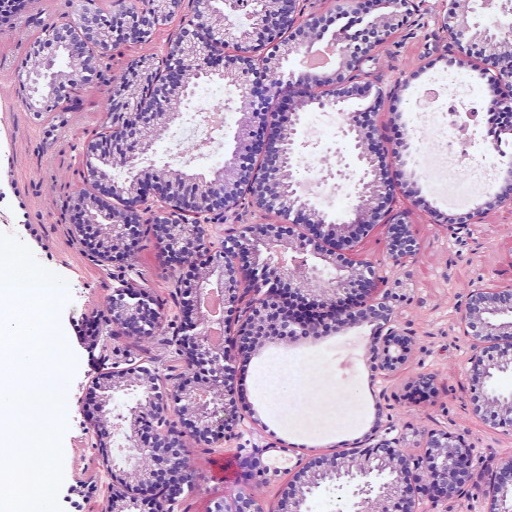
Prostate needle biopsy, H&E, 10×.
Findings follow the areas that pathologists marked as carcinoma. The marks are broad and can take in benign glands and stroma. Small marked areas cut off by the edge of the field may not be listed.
Adenocarcinoma, Gleason pattern 3 in nearly all of the tissue.